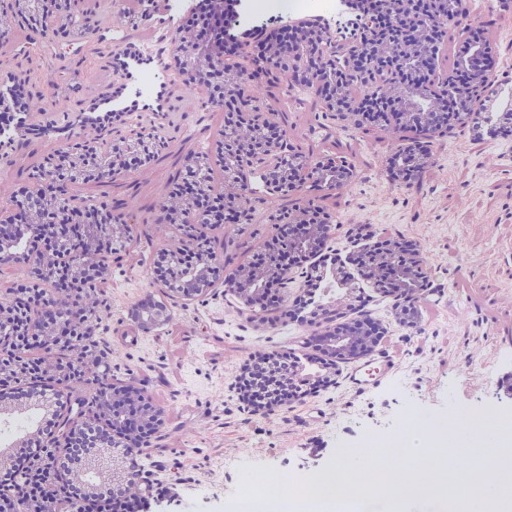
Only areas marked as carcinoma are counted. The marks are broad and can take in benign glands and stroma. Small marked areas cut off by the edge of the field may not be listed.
Prostate needle biopsy, H&E, 10×.
Diagnosis: adenocarcinoma
Gleason pattern 4: about 80% of the tissue
Gleason pattern 3: under 5% of the tissue